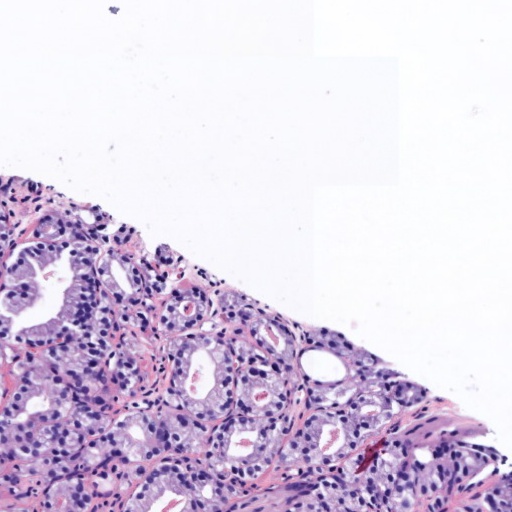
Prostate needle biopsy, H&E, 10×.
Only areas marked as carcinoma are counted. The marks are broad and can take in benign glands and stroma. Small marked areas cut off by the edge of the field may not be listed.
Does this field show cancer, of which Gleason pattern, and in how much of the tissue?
Yes: adenocarcinoma, Gleason pattern 4.
Pattern 4 in nearly all of the tissue.